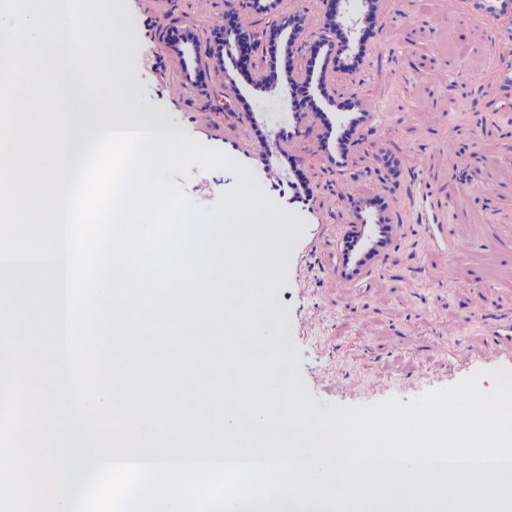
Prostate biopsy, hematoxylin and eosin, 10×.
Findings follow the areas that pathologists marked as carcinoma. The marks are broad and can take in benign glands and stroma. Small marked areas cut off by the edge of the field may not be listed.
Benign prostatic tissue; no carcinoma.